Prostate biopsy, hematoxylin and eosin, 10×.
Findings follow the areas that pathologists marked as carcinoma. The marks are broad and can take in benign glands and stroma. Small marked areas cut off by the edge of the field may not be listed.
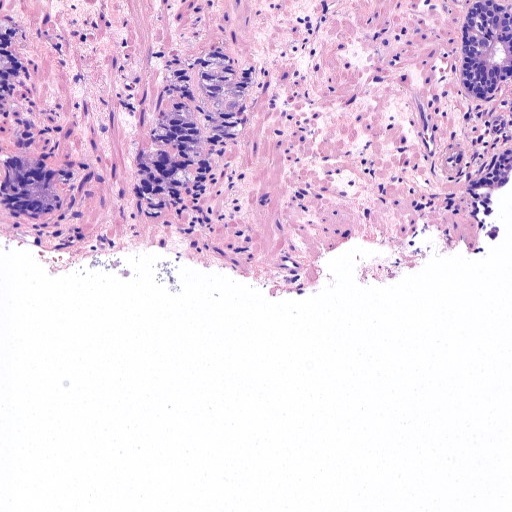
Prostatic adenocarcinoma, Gleason pattern 5 in about 15% of the tissue.